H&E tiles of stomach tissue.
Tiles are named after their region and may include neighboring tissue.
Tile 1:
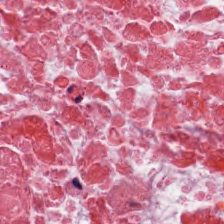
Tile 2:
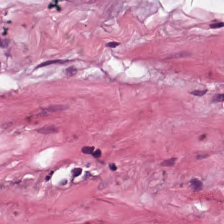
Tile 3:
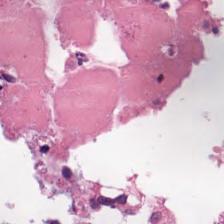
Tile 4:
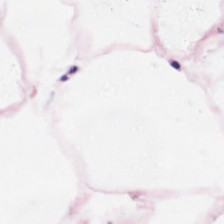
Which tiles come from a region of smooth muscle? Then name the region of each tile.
Tile 2.
Tile 1: debris.
Tile 2: smooth muscle.
Tile 3: debris.
Tile 4: adipose tissue.